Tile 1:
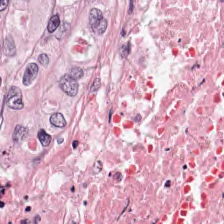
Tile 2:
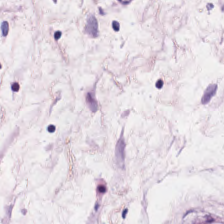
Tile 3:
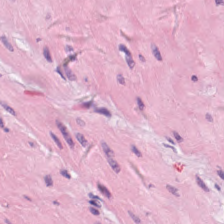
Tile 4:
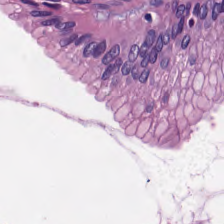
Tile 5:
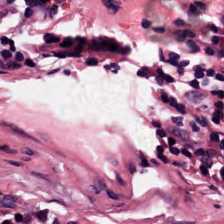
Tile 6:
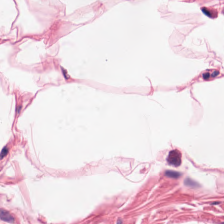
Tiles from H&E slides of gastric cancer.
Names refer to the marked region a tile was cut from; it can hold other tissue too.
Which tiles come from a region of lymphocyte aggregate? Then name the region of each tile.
None of them.
Tile 1: debris.
Tile 2: mucin.
Tile 3: smooth muscle.
Tile 4: normal gastric mucosa.
Tile 5: stroma.
Tile 6: adipose tissue.